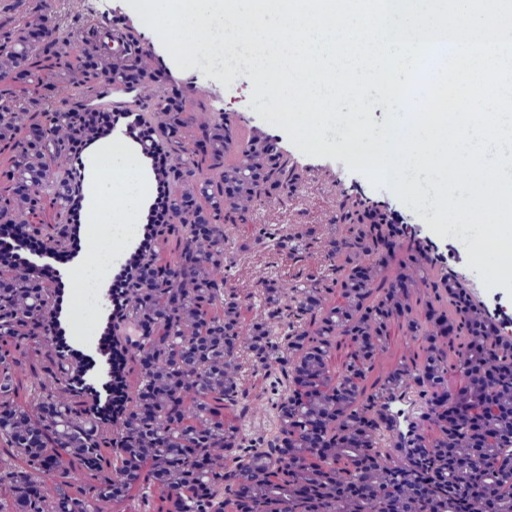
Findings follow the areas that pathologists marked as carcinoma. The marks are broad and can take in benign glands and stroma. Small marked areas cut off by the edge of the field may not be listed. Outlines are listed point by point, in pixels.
Prostate biopsy, hematoxylin and eosin, 10×.
Adenocarcinoma of the prostate, Gleason pattern 5 in about 55% and pattern 4 in about 10% of the tissue.
Pattern 5:
(0, 424) (0, 501) (6, 510) (61, 511) (65, 489) (59, 475) (36, 468) (9, 468) (5, 462) (8, 443)
(41, 279) (12, 276) (0, 270) (0, 364) (25, 326) (52, 301) (50, 289)
(28, 88) (0, 107) (0, 216) (33, 215) (48, 206) (65, 148) (54, 110)
(50, 22) (26, 22) (0, 32) (0, 93) (51, 57) (57, 38)
(195, 94) (165, 109) (177, 213) (135, 293) (135, 401) (99, 488) (108, 511) (221, 505) (284, 387) (319, 287) (317, 204) (303, 166)
(347, 192) (329, 224) (333, 302) (314, 331) (340, 373) (318, 402) (316, 422) (392, 438) (417, 404) (437, 398) (463, 425) (469, 449) (489, 459) (511, 438) (511, 401) (496, 383) (511, 350) (501, 324) (388, 203) (364, 189)
Pattern 4:
(511, 461) (482, 480) (464, 479) (434, 421) (394, 453) (316, 453) (283, 442) (246, 476) (230, 511) (511, 511)